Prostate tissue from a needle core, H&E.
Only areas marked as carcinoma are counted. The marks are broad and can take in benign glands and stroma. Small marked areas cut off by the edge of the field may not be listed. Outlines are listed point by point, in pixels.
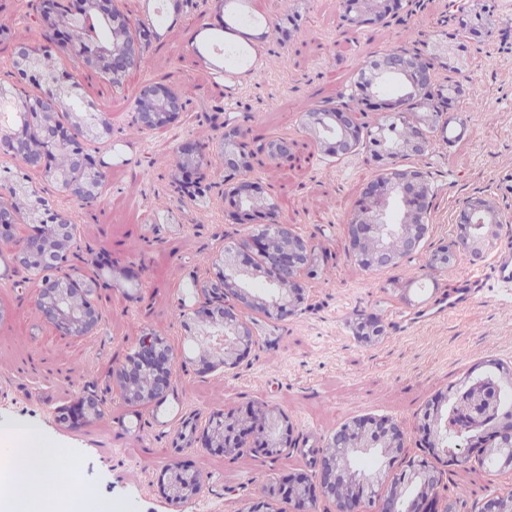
Adenocarcinoma of the prostate, Gleason pattern 3 in nearly all of the tissue.
Pattern 3:
0,0 0,412 193,511 511,511 511,357 341,435 259,389 511,305 511,144 483,191 444,178 471,86 511,61 511,0